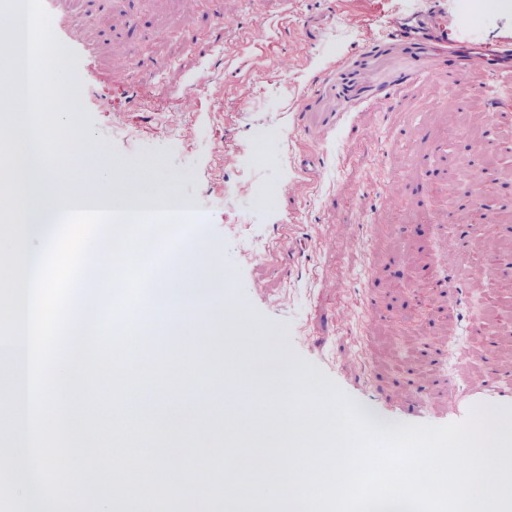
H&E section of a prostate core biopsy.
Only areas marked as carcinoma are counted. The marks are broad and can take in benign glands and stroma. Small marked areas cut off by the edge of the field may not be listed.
Benign prostatic tissue; no carcinoma.